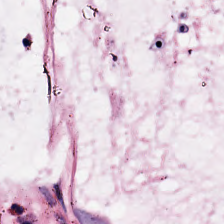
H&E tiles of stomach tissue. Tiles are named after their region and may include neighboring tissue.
Region of mucin.
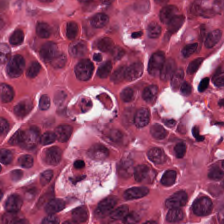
Region of tumor epithelium.
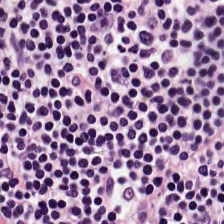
Region of lymphocyte aggregate.
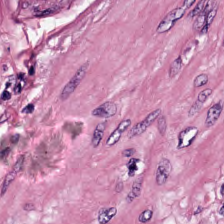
Region of stroma.